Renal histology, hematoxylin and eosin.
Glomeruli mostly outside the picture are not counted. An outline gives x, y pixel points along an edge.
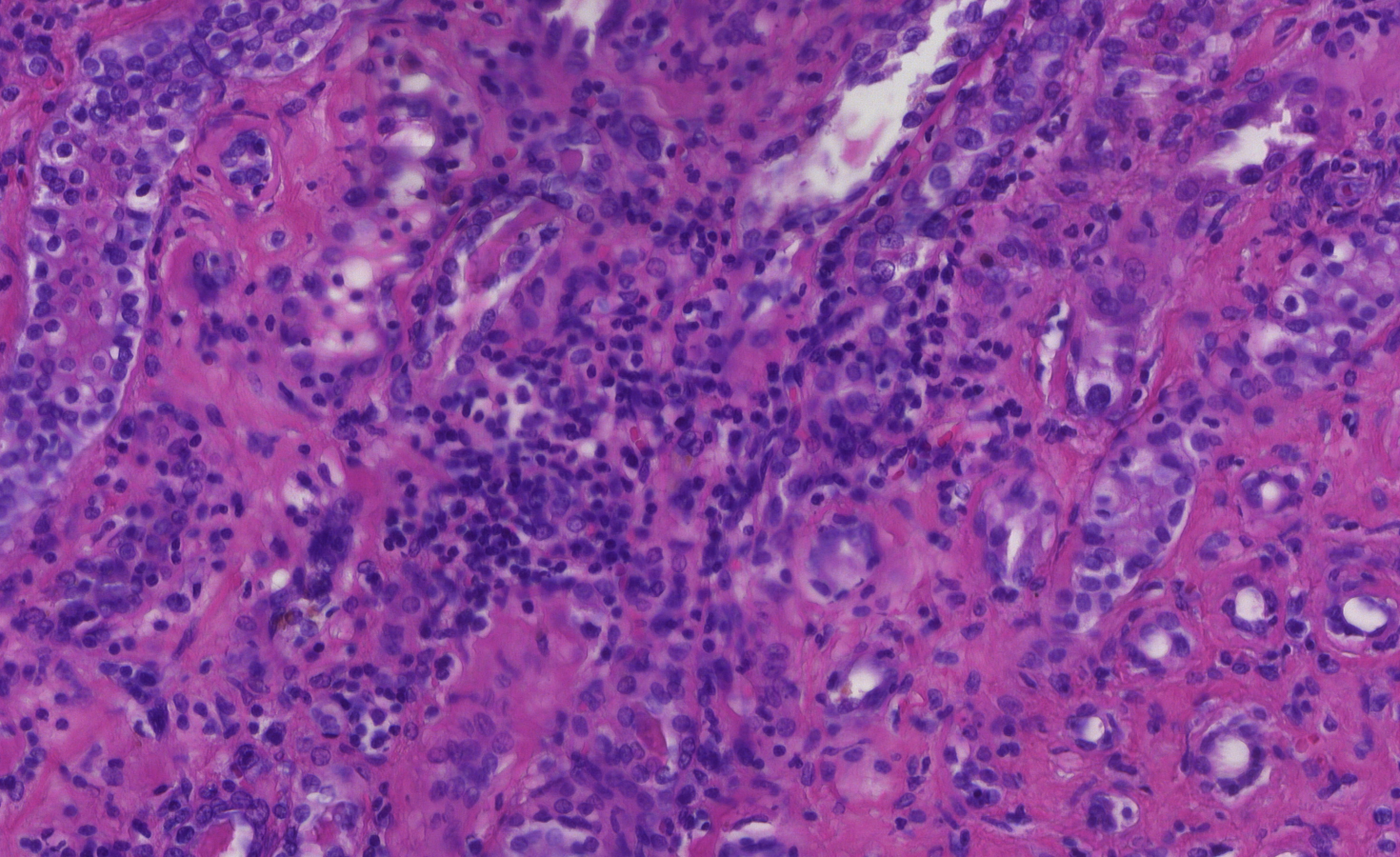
This field holds no glomerulus.